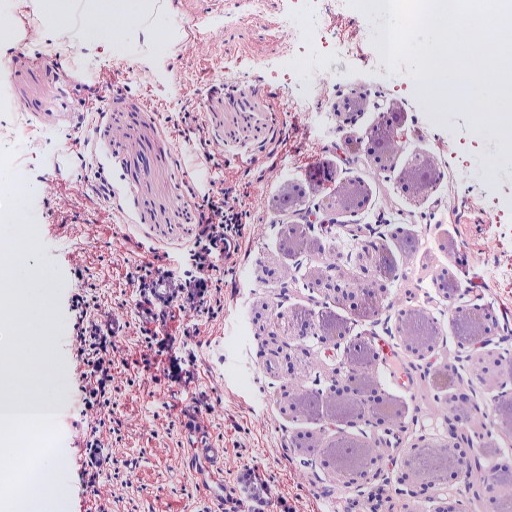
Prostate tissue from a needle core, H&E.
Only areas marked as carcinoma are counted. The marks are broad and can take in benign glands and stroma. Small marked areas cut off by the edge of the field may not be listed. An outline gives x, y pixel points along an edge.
Adenocarcinoma, Gleason pattern 3 in under 5% of the tissue.
Pattern 3:
(159, 270) (151, 279) (151, 286) (160, 303) (160, 321) (177, 342) (190, 372) (190, 393) (185, 407) (186, 428) (191, 435) (197, 436) (202, 458) (210, 465) (222, 467) (235, 475) (250, 504) (241, 508) (242, 511) (298, 511) (292, 498) (288, 497) (274, 478) (267, 474) (263, 465) (253, 461) (244, 467) (239, 462) (248, 450) (240, 437) (247, 436) (249, 429) (244, 422) (226, 412) (213, 387) (206, 387) (202, 383) (201, 363) (195, 354) (204, 340) (201, 321) (186, 325) (183, 320) (193, 318) (202, 311) (209, 292) (204, 283) (209, 281) (200, 277) (190, 277) (183, 281) (171, 272)